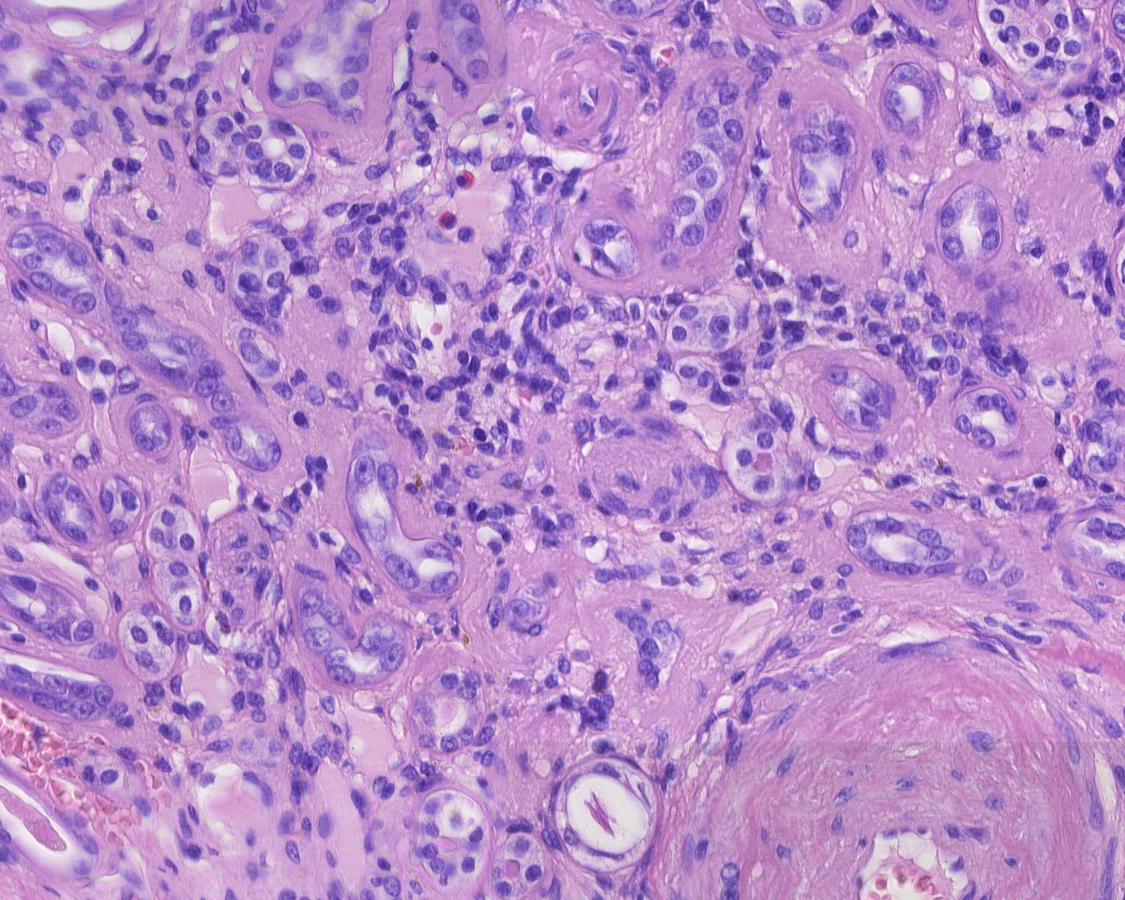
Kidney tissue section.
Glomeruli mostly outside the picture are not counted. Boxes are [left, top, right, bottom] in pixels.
No glomeruli in this field.